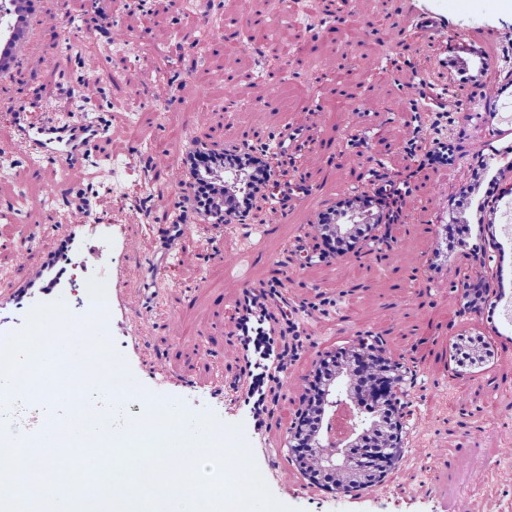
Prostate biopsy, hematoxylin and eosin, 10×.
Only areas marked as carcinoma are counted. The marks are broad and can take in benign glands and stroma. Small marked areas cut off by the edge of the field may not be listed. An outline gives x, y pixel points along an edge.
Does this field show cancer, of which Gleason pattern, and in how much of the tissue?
Benign prostatic tissue; no carcinoma.